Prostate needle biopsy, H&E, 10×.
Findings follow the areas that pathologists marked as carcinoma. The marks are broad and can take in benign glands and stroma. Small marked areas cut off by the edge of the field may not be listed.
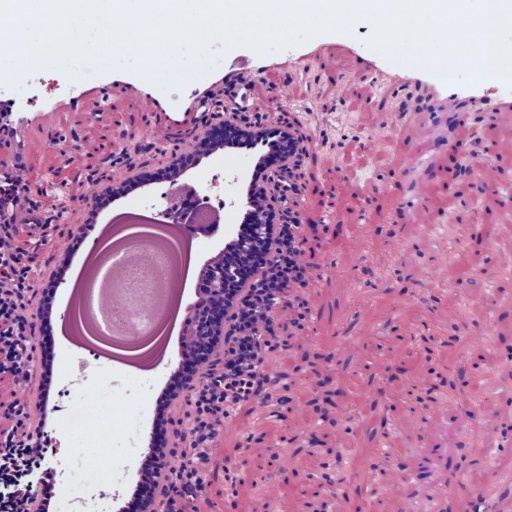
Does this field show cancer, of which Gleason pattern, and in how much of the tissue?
Benign prostatic tissue; no carcinoma.